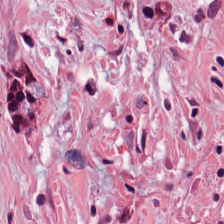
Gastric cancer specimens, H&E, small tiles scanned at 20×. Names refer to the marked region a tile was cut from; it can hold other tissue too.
Tissue class: stroma.
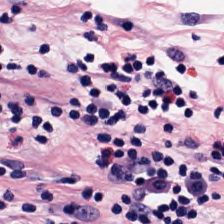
Tissue class: lymphocyte aggregate.
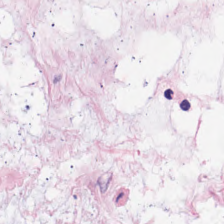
Tissue class: mucus.
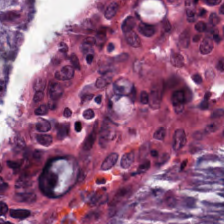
Tissue class: tumor epithelium.
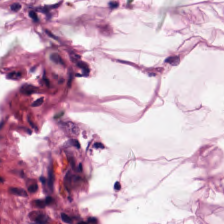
Tissue class: mucus.
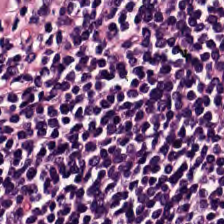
Tissue class: lymphocyte aggregate.